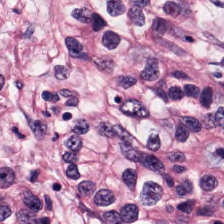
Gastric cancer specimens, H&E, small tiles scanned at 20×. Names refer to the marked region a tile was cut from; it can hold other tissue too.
Region of tumor epithelium.
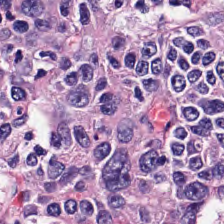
Region of tumor epithelium.
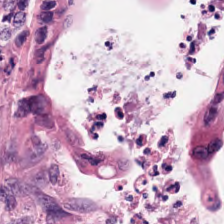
Region of debris.
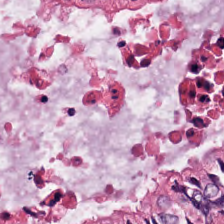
Region of mucus.